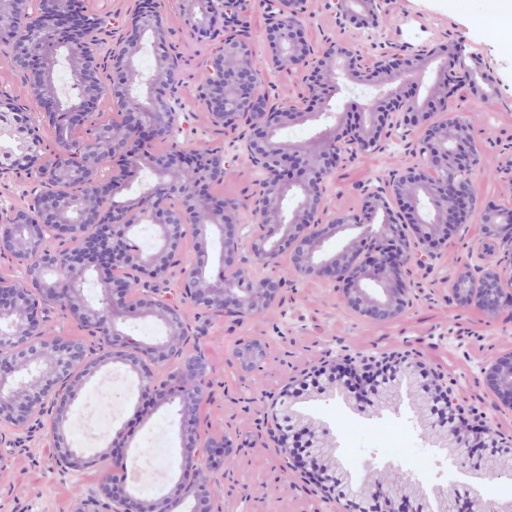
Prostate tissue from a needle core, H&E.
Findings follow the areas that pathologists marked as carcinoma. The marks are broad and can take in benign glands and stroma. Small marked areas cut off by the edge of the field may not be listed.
Prostatic adenocarcinoma, Gleason pattern 3 in about 70% of the tissue.